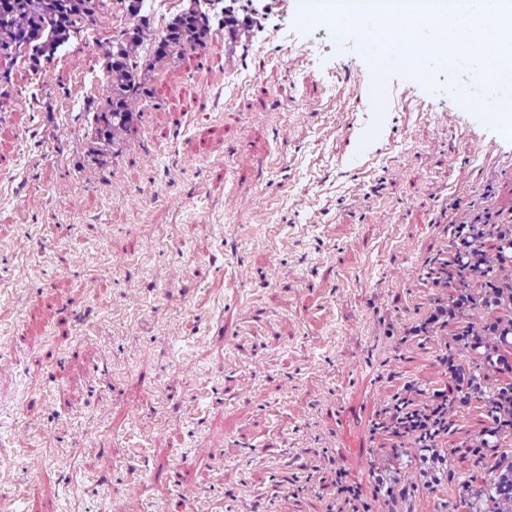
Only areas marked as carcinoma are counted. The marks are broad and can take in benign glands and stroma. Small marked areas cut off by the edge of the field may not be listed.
Prostate tissue from a needle core, H&E.
Diagnosis: adenocarcinoma
Gleason pattern 4: about 10% of the tissue
Gleason pattern 5: about 10% of the tissue
No cribriform glands.